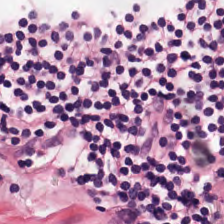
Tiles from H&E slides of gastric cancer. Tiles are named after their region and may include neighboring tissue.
Tissue class: lymphocyte aggregate.
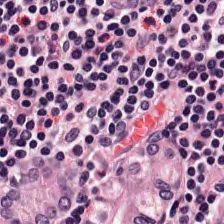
Tissue class: lymphocyte aggregate.
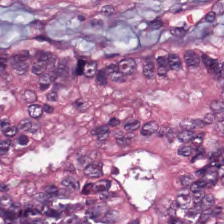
Tissue class: tumor epithelium.
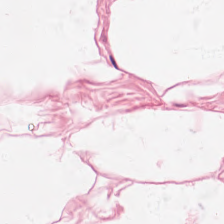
Tissue class: adipose tissue.